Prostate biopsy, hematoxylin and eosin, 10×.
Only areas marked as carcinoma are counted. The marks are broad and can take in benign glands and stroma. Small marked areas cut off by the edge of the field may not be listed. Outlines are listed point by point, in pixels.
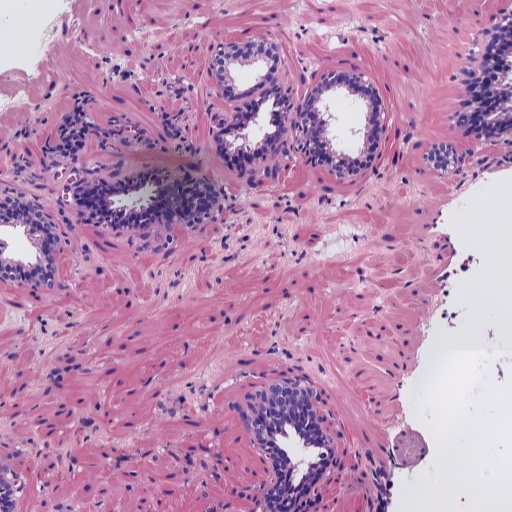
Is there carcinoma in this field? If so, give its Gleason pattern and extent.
Benign prostatic tissue; no carcinoma.